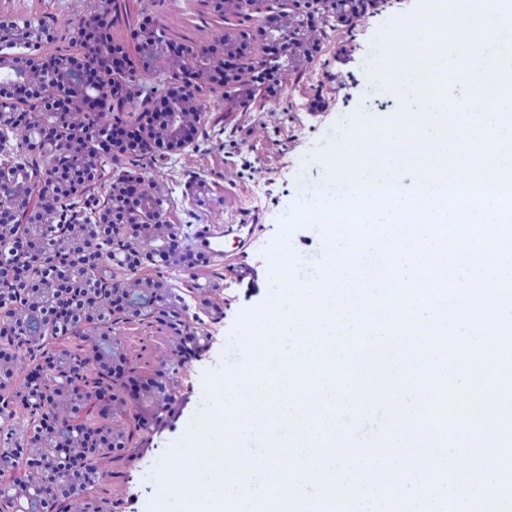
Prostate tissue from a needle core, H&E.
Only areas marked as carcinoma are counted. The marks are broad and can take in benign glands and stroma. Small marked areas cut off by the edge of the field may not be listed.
Prostatic adenocarcinoma, Gleason pattern 4 in nearly all of the tissue.